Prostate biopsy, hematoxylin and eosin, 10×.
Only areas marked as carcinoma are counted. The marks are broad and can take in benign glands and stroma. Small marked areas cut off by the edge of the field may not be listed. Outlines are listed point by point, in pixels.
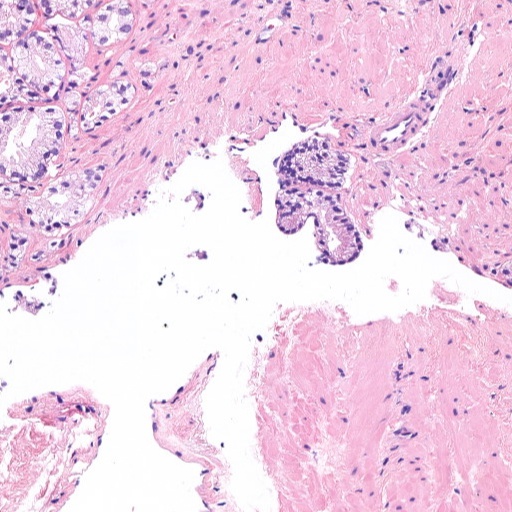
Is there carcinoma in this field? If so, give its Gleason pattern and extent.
Yes: prostatic adenocarcinoma, Gleason pattern 3.
Pattern 3 in about 15% of the tissue.
Pattern 3:
(165, 0) (0, 0) (5, 231) (50, 242) (83, 215) (102, 180) (105, 136) (129, 111) (137, 43)